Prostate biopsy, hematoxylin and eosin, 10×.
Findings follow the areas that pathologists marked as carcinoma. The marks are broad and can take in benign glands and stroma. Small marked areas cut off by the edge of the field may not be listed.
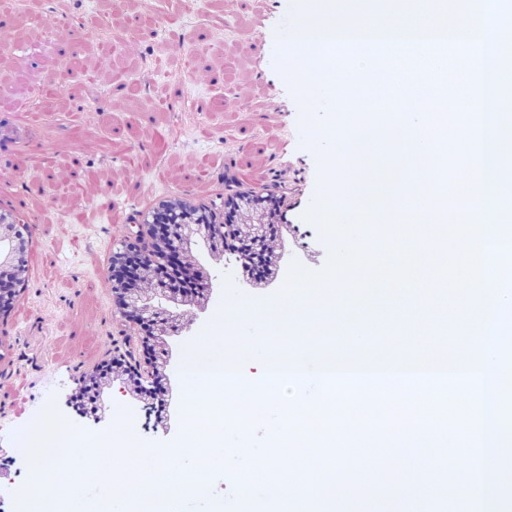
No carcinoma. Benign prostate.